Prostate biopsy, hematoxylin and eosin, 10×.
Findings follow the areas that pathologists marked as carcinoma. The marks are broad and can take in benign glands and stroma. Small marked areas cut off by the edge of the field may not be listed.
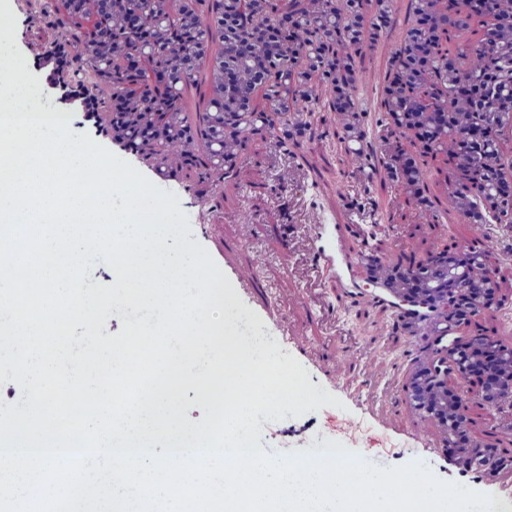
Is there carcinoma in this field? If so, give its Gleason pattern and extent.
Yes: adenocarcinoma, Gleason pattern 5.
Pattern 5 in about 50% of the tissue.